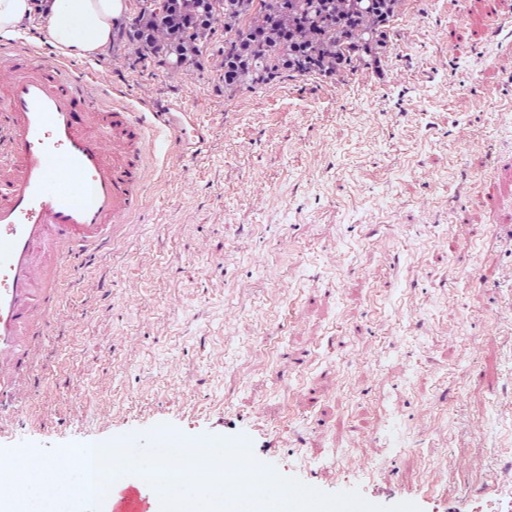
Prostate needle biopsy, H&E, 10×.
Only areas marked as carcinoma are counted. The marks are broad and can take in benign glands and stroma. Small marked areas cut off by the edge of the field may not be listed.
Adenocarcinoma, Gleason pattern 5 in about 10% of the tissue.